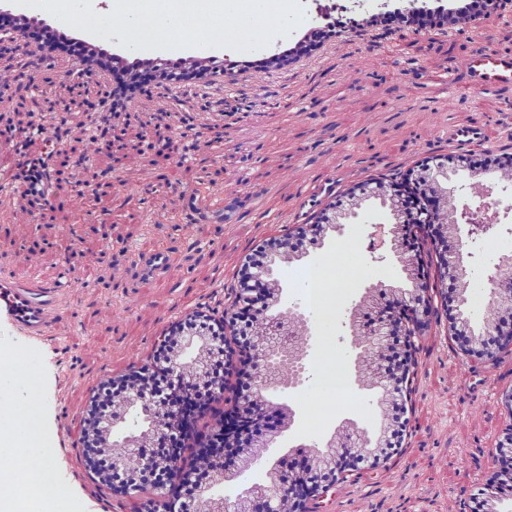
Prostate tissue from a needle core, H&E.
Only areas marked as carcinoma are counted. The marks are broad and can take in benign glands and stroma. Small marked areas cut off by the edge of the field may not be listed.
Benign prostatic tissue; no carcinoma.